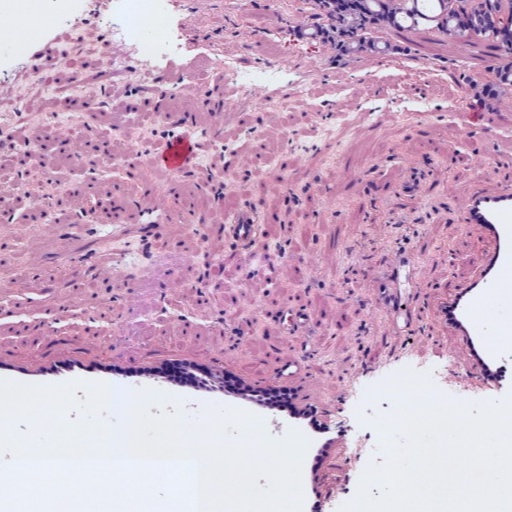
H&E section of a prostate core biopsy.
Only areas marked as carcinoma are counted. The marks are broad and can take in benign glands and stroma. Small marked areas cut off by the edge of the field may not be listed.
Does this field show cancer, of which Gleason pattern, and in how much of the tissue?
Yes: adenocarcinoma, Gleason pattern 4.
Pattern 4 in about 5% of the tissue.
Cribriform pattern: absent.